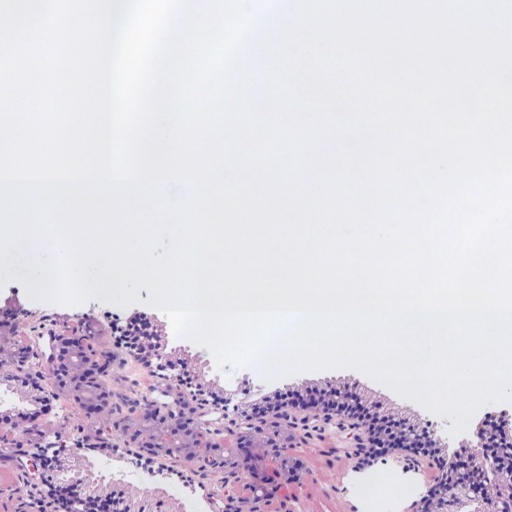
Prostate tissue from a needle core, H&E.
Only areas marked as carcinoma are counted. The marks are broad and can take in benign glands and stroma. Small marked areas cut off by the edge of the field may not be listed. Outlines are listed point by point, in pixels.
Adenocarcinoma, Gleason pattern 4 in about 30% of the tissue.
Pattern 4:
0,311 0,393 11,396 10,405 0,406 0,463 46,449 51,430 39,417 51,414 59,396 66,394 84,416 116,404 121,414 112,423 112,432 142,454 203,466 215,477 239,471 243,452 234,433 206,432 188,405 179,410 158,407 119,391 114,380 117,369 130,361 142,362 127,340 133,333 127,326 125,332 111,331 102,324 25,304